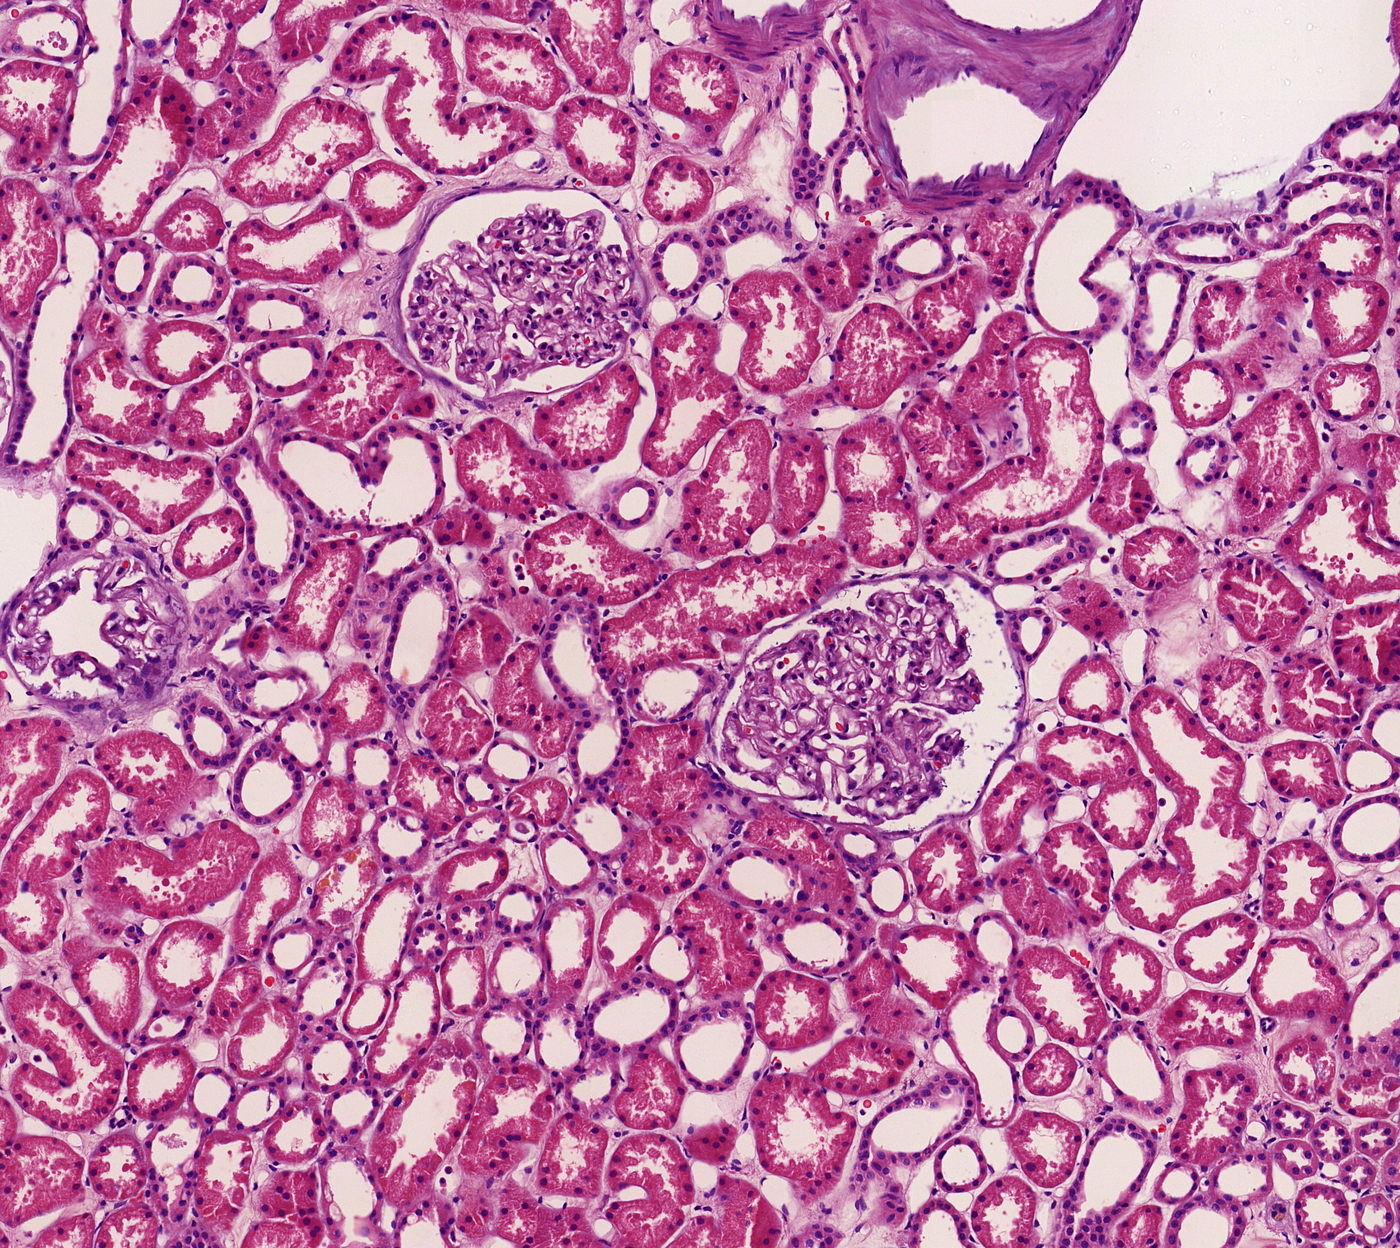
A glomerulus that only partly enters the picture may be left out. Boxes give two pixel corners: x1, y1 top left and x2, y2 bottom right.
Renal histology.
3 glomeruli, none sclerotic.
Non-sclerosed:
- x1=4 y1=535 x2=189 y2=721
- x1=391 y1=165 x2=651 y2=416
- x1=702 y1=562 x2=1028 y2=838